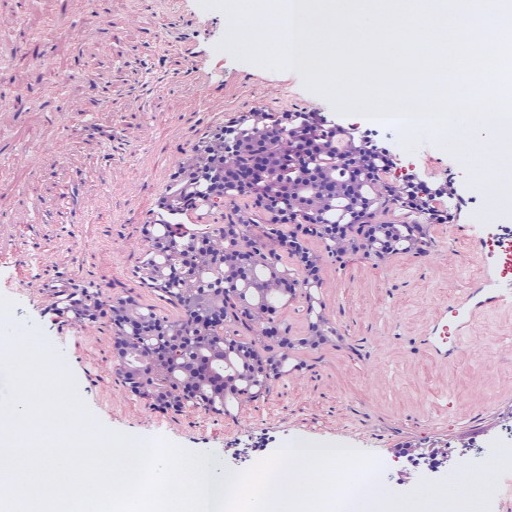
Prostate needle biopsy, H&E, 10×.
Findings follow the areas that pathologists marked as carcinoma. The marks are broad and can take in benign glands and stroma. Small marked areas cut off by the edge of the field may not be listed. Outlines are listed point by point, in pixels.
Prostatic adenocarcinoma, Gleason pattern 4 in about 45% of the tissue.
There is a cribriform component.
Pattern 4:
(455, 181) (416, 180) (400, 157) (321, 112) (236, 107) (210, 121) (165, 170) (143, 222) (144, 240) (131, 265) (141, 282) (160, 291) (163, 304) (154, 311) (82, 271) (51, 284) (40, 318) (58, 332) (114, 319) (112, 382) (165, 428) (209, 411) (244, 432) (304, 429) (289, 421) (239, 423) (231, 405) (319, 364) (309, 352) (329, 349) (365, 361) (358, 338) (329, 313) (322, 268) (427, 254) (435, 232) (460, 216) (460, 206) (438, 189) (454, 190)
(511, 397) (462, 418) (438, 435) (427, 439) (407, 440) (401, 445) (389, 445) (389, 450) (400, 458) (410, 459) (420, 466) (441, 466) (453, 458) (460, 458) (483, 444) (491, 433) (506, 435) (511, 432)